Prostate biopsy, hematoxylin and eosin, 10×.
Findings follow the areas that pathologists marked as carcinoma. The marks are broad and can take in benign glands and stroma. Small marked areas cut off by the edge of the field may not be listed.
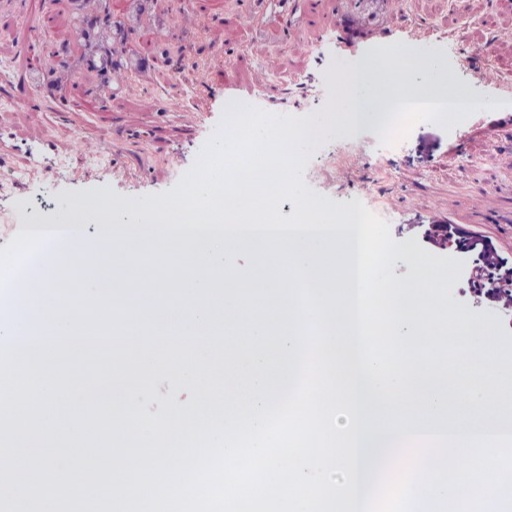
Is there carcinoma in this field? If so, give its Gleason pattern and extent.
Yes: adenocarcinoma, Gleason pattern 5.
Pattern 5 in about 10% of the tissue.